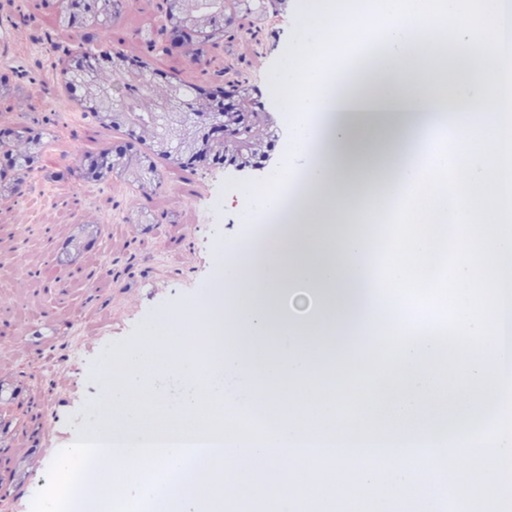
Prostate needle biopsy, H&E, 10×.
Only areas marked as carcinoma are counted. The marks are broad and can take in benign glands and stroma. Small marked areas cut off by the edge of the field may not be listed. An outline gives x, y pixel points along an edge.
Diagnosis: adenocarcinoma of the prostate
Gleason pattern 4: about 50% of the tissue
Cribriform pattern: absent.
Pattern 4:
(0, 341) (0, 470) (17, 444) (17, 438) (42, 415) (46, 387) (42, 379) (40, 383) (26, 366) (11, 357)
(34, 0) (56, 6) (54, 22) (61, 30) (84, 35) (78, 47) (67, 50) (59, 72) (73, 125) (26, 79) (0, 72) (0, 209) (38, 173) (55, 190) (73, 180) (90, 183) (81, 220) (56, 257) (60, 268) (81, 268) (102, 249) (98, 203) (108, 178) (131, 195) (128, 232) (146, 238) (159, 230) (150, 198) (160, 186) (161, 163) (258, 169) (274, 158) (279, 130) (255, 94) (206, 92) (185, 70) (203, 51) (197, 43) (214, 42) (239, 25) (264, 26) (280, 18) (287, 0) (263, 0) (235, 11) (227, 0) (162, 0) (135, 35) (124, 29) (120, 0)